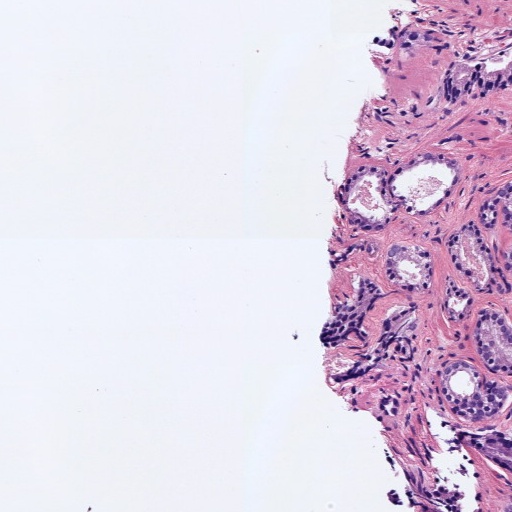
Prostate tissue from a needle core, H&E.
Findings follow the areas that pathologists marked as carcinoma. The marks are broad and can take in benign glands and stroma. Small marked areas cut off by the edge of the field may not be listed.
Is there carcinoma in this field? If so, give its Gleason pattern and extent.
Yes: adenocarcinoma, Gleason pattern 3.
Pattern 3 in about 25% of the tissue.